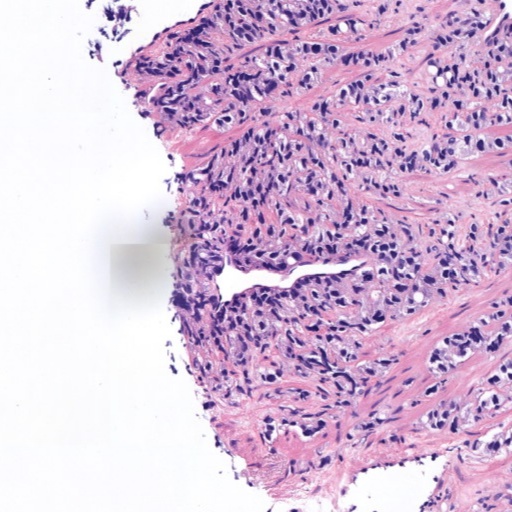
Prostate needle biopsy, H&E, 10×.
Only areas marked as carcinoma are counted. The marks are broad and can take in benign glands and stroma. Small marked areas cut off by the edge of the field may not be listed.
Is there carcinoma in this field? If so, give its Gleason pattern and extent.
Yes: adenocarcinoma of the prostate, Gleason pattern 5.
Pattern 5 in under 5% of the tissue.